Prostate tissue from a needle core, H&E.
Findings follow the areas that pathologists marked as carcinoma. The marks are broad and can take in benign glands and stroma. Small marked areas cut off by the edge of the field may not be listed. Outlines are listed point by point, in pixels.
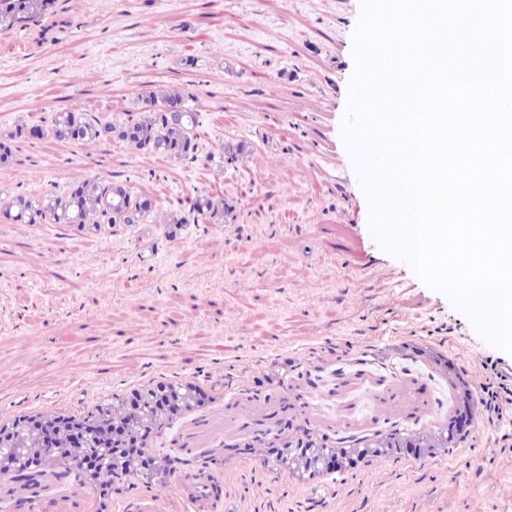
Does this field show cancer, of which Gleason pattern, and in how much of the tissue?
Yes: adenocarcinoma, Gleason patterns 4 and 5.
Pattern 4 in about 5% and pattern 5 in under 5% of the tissue.
Pattern 4:
(162, 199) (138, 173) (120, 167) (93, 167) (64, 180) (35, 175) (2, 184) (0, 219) (32, 243) (67, 247) (88, 244) (97, 249) (87, 243) (124, 243) (153, 231)
Pattern 5:
(2, 125) (4, 136) (17, 143) (135, 153) (176, 165) (189, 163) (197, 147) (197, 138) (182, 127) (167, 125) (156, 131) (143, 117) (123, 122) (115, 116) (97, 114) (75, 104) (57, 105) (38, 121) (18, 117)